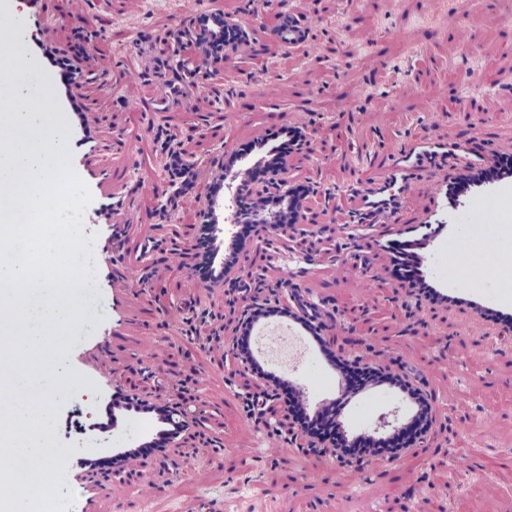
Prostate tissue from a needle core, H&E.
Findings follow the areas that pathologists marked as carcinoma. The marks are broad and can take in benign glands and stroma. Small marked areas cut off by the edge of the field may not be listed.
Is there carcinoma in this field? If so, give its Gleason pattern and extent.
No carcinoma. Benign prostate.